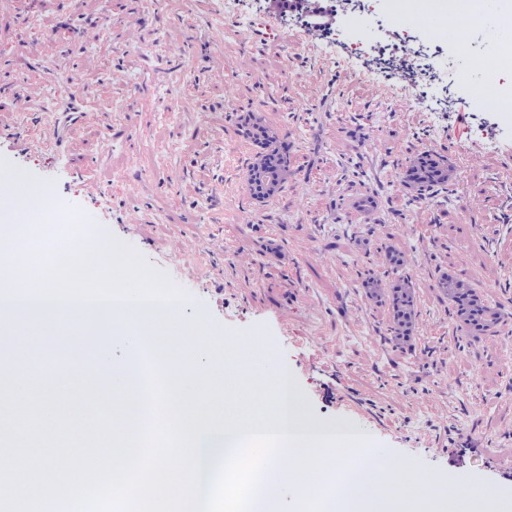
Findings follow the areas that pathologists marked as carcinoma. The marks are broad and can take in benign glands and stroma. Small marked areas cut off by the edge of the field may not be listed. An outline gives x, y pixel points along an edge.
Prostate biopsy, hematoxylin and eosin, 10×.
Adenocarcinoma, Gleason pattern 4 in about 25% of the tissue.
No cribriform glands.
Pattern 4:
(225, 119) (228, 135) (247, 153) (241, 182) (255, 207) (241, 222) (254, 243) (241, 243) (235, 252) (261, 275) (259, 295) (273, 311) (290, 319) (309, 291) (300, 244) (309, 254) (335, 258) (354, 274) (371, 342) (406, 366) (418, 365) (424, 346) (420, 284) (451, 303) (459, 323) (470, 330) (511, 336) (511, 309) (485, 300) (475, 281) (449, 269) (438, 235) (456, 212) (449, 196) (466, 174) (458, 159) (418, 152) (401, 162) (384, 195) (370, 197) (359, 187) (370, 165) (371, 138) (363, 129) (335, 128) (331, 144) (320, 119) (308, 139) (310, 161) (291, 168) (297, 132) (287, 128) (277, 135) (256, 111) (237, 109)